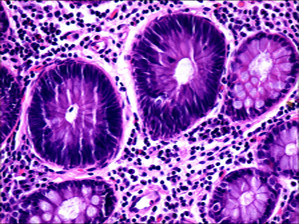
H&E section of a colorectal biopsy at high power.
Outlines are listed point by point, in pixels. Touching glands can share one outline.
Epithelium:
(4, 67) (0, 67) (0, 143) (10, 131) (20, 108) (16, 80)
(115, 197) (112, 188) (103, 181) (52, 183) (25, 198) (10, 223) (103, 223) (113, 209)
(79, 63) (47, 71) (27, 109) (37, 153) (71, 166) (104, 158) (121, 133) (121, 109) (108, 78) (94, 65)
(188, 14) (161, 17) (133, 47) (144, 124) (159, 135) (188, 128) (212, 109) (223, 69) (222, 37)
(274, 181) (256, 168) (230, 172) (211, 197) (209, 215) (216, 223) (264, 223) (274, 207)
(285, 39) (258, 33) (235, 51) (225, 102) (226, 113) (233, 120) (261, 114) (294, 80) (298, 64) (294, 50)
(293, 121) (286, 126) (276, 126) (264, 139) (258, 156) (267, 164) (271, 162) (274, 170) (298, 175) (298, 122)
(298, 194) (289, 204) (283, 223) (298, 223)
The findings are those of low-grade dysplasia (intraepithelial neoplasia).